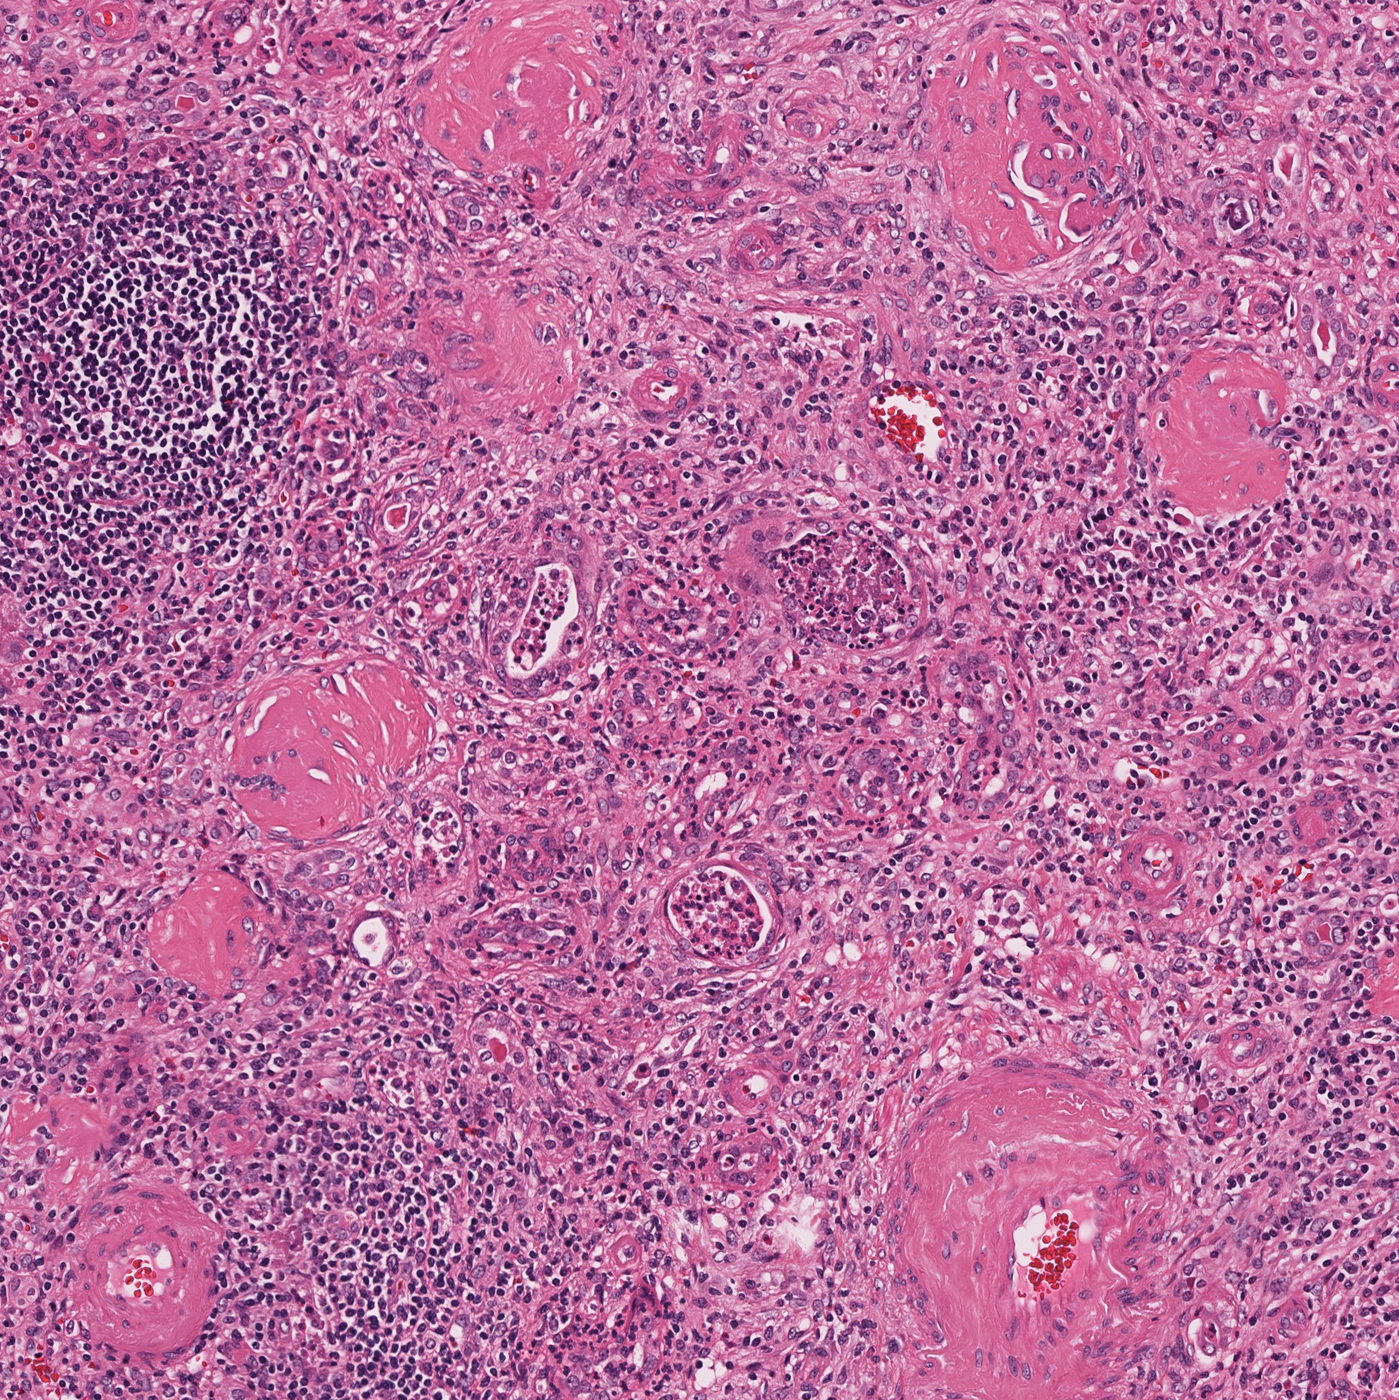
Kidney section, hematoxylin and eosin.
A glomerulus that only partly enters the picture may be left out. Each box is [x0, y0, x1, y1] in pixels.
Sclerosed glomerulus: [76, 1193, 224, 1357]
Sclerosed glomerulus: [162, 859, 279, 998]
Sclerosed glomerulus: [211, 657, 440, 842]
Sclerosed glomerulus: [401, 0, 635, 205] (cut by the edge)
Normal glomerulus: [656, 864, 785, 979]
Normal glomerulus: [762, 520, 946, 658]
Sclerosed glomerulus: [925, 14, 1165, 271]
Sclerosed glomerulus: [1150, 348, 1298, 523]
8 glomeruli: 2 normal and 6 sclerosed, so 75% are sclerosed.